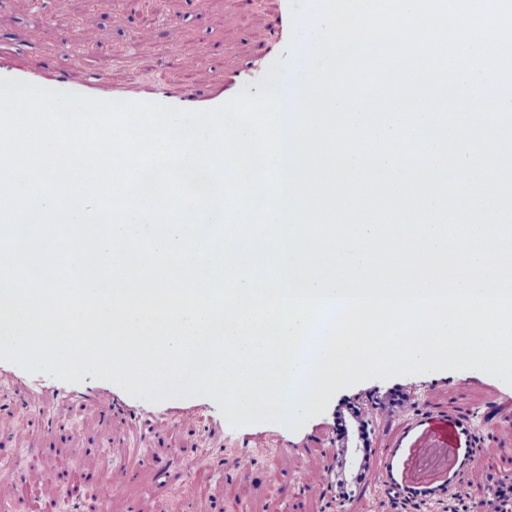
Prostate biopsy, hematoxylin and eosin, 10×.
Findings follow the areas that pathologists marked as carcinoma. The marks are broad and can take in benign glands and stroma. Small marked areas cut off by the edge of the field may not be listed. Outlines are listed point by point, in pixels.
No carcinoma. Benign prostate.